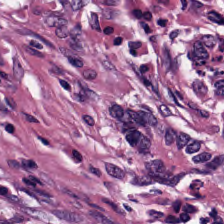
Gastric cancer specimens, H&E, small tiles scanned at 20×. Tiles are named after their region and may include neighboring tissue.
Region of tumor epithelium.
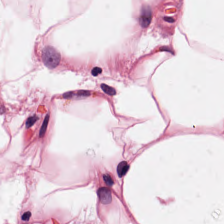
Region of adipose tissue.
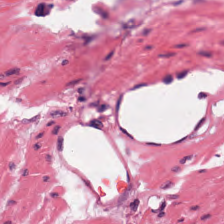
Region of muscle.
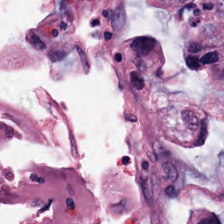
Region of tumor epithelium.